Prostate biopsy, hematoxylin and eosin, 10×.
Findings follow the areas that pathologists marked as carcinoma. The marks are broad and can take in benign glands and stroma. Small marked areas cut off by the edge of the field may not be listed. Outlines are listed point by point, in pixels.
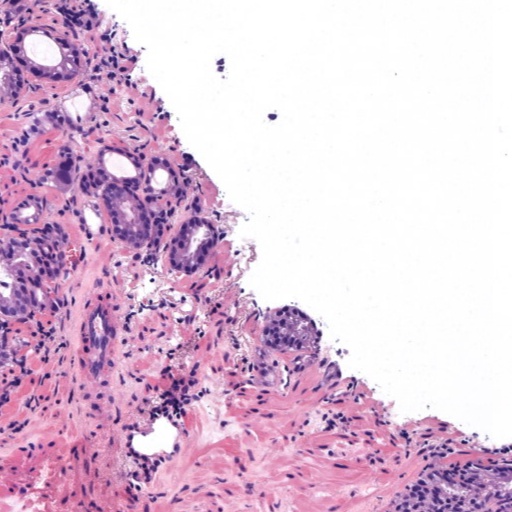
Diagnosis: adenocarcinoma of the prostate
Gleason pattern 3: about 10% of the tissue
Gleason pattern 4: under 5% of the tissue
Pattern 3:
67,30 49,21 36,21 8,40 0,27 0,102 20,95 24,73 39,80 69,79 79,73 78,50
100,146 94,160 111,173 110,183 102,192 111,236 120,245 144,248 152,234 144,206 162,204 180,189 178,171 159,158 139,159 122,149
209,218 192,217 178,224 165,250 165,264 172,273 180,273 183,277 196,276 200,266 208,263 219,250 220,230
Pattern 4:
511,455 492,451 467,461 423,467 395,488 383,511 511,511 511,466 483,466 511,459